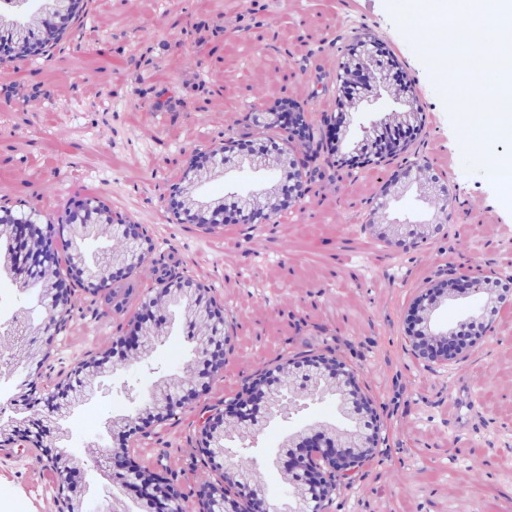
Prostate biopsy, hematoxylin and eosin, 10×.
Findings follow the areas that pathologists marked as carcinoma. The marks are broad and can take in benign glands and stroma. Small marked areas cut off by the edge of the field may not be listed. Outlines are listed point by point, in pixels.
Benign prostatic tissue; no carcinoma.